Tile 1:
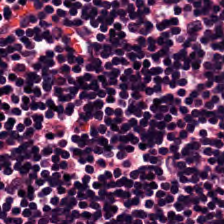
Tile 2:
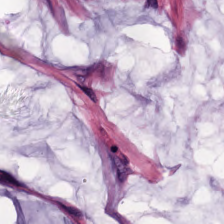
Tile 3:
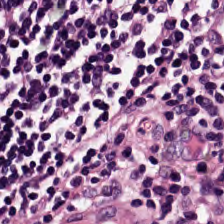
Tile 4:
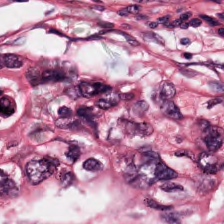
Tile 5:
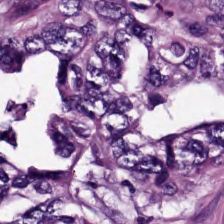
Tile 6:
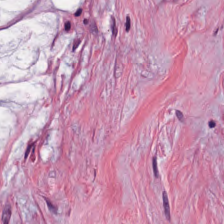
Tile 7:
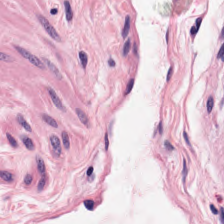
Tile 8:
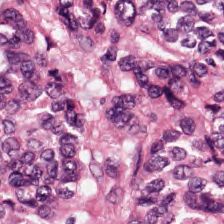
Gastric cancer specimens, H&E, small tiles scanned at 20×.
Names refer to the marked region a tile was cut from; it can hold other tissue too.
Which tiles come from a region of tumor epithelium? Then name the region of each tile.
Tiles 4, 5 and 8.
Tile 1: lymphocyte aggregate.
Tile 2: mucus.
Tile 3: lymphocyte aggregate.
Tile 4: tumor epithelium.
Tile 5: tumor epithelium.
Tile 6: stroma.
Tile 7: muscle.
Tile 8: tumor epithelium.